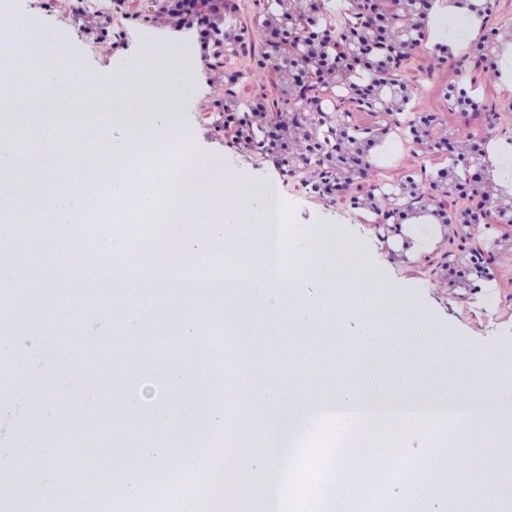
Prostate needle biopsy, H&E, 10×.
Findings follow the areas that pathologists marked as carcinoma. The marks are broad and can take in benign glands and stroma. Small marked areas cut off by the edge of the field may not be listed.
Adenocarcinoma, Gleason pattern 4 in nearly all of the tissue.
Cribriform pattern: absent.